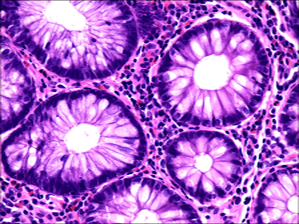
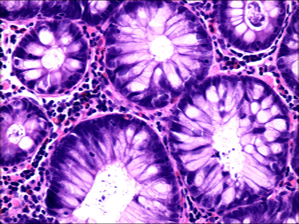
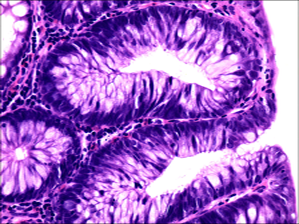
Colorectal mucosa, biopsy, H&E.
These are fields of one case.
Diagnosis: low-grade dysplasia (intraepithelial neoplasia).